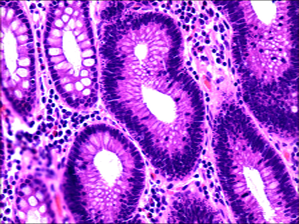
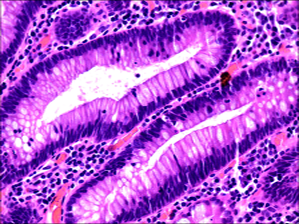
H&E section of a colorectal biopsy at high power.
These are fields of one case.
Diagnosis: low-grade intraepithelial neoplasia.